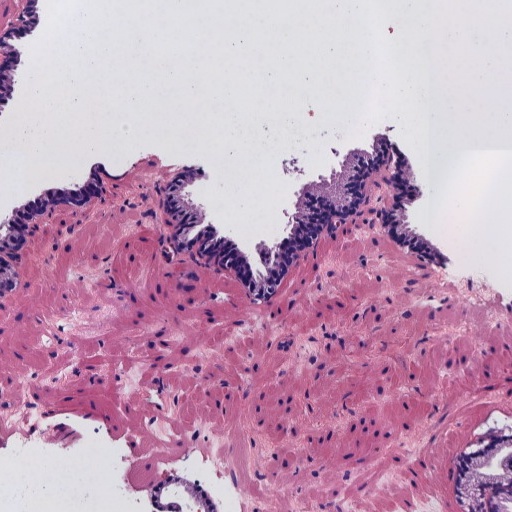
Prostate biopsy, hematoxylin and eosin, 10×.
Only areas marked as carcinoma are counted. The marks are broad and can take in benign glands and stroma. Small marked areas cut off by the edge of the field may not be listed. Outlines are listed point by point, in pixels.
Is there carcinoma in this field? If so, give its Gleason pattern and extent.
Benign prostatic tissue; no carcinoma.